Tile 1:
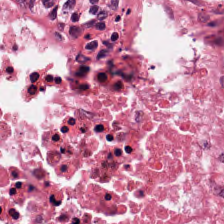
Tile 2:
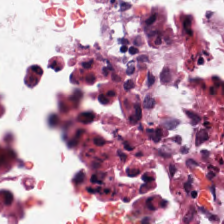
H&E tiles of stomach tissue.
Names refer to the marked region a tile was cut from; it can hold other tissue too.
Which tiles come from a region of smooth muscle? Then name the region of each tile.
None of them.
Tile 1: debris.
Tile 2: debris.